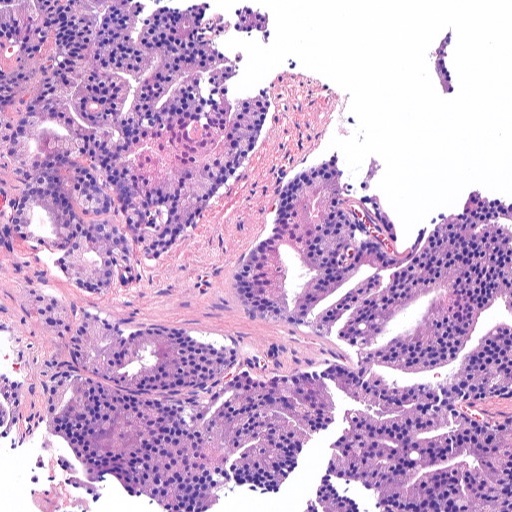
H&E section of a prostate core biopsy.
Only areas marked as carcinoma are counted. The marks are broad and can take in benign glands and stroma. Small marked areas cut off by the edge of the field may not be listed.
Adenocarcinoma of the prostate, Gleason pattern 4 in about 30% of the tissue.
Cribriform pattern: absent.